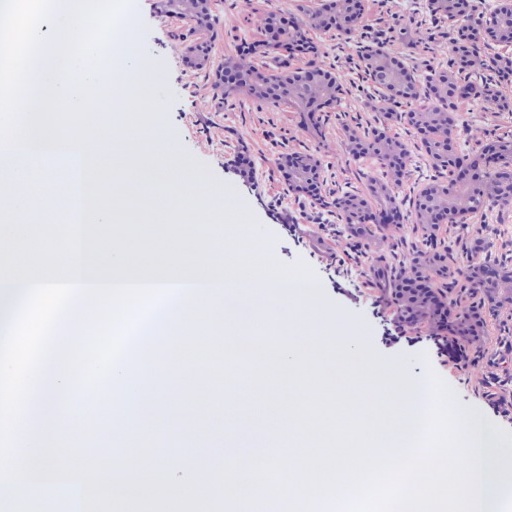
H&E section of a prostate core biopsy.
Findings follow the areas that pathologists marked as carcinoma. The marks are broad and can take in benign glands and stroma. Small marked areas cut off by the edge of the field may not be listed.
Prostatic adenocarcinoma, Gleason pattern 4 in nearly all of the tissue.
Cribriform pattern: absent.